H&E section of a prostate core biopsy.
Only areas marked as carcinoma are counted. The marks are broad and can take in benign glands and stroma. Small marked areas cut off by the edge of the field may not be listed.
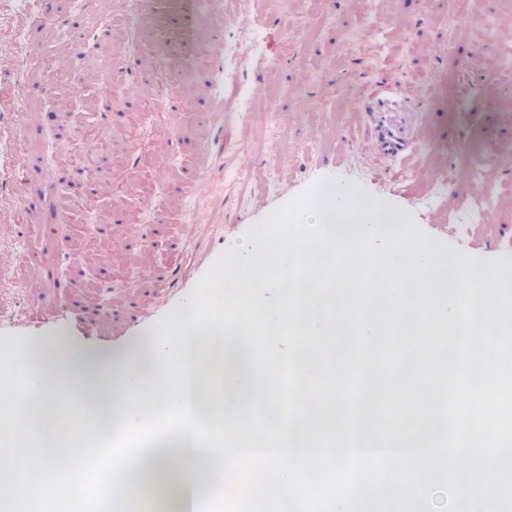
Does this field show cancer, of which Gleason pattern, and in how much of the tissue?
Benign prostatic tissue; no carcinoma.